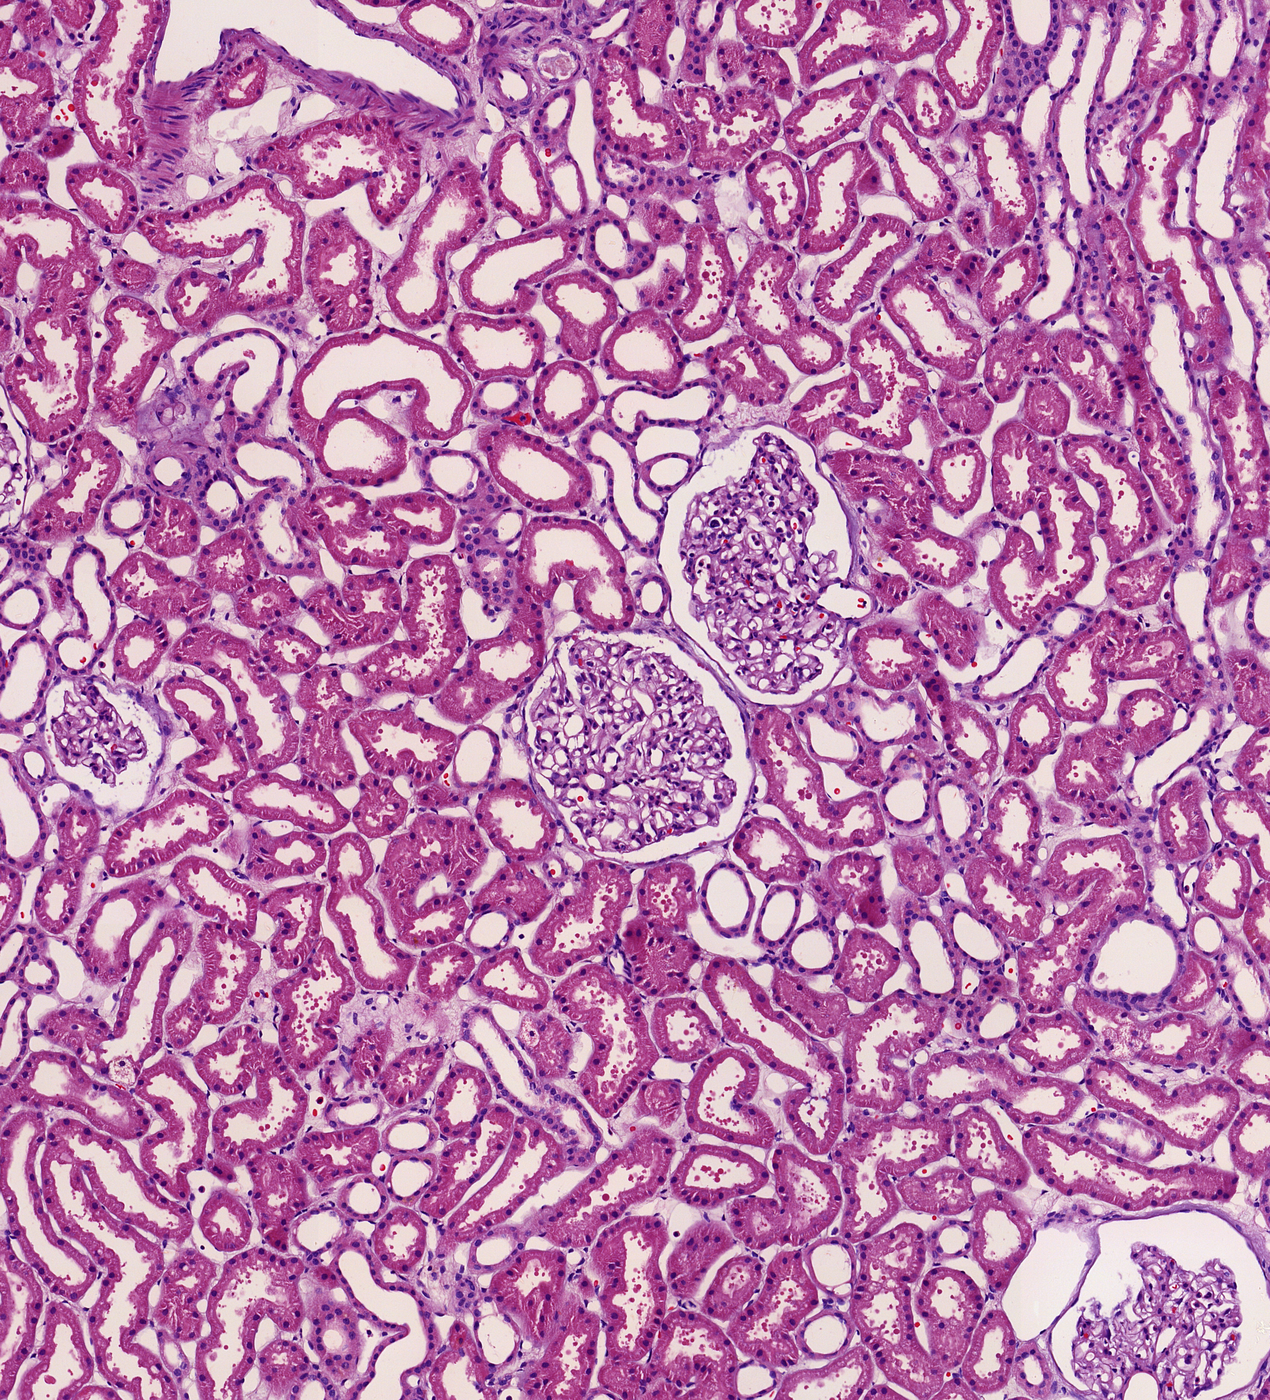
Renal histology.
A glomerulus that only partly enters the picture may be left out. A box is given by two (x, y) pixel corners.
4 glomeruli, none sclerosed.
Normal:
- (35, 675)-(167, 820)
- (518, 626)-(760, 872)
- (648, 419)-(858, 709)
- (1047, 1192)-(1269, 1399) (cut by the edge)